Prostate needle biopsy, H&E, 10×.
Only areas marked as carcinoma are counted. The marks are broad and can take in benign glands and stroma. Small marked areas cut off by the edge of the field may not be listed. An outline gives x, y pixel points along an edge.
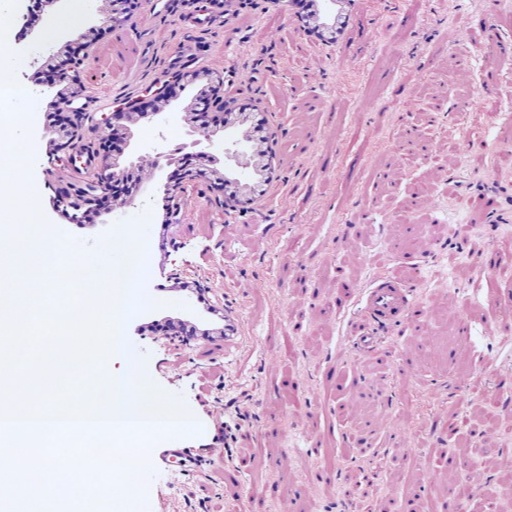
Benign prostatic tissue; no carcinoma.